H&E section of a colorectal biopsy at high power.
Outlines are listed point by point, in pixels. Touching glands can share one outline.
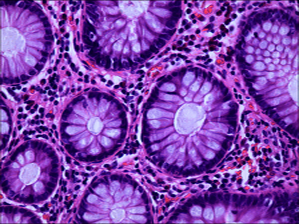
The tissue shows benign colorectal glands without dysplasia.
Crypts:
0,0 0,83 18,83 44,65 51,31 41,7 33,0
0,99 0,149 1,149 7,144 10,135 11,119 7,106
40,140 22,143 0,169 0,188 9,199 23,203 46,199 55,188 57,155 48,143
0,207 0,223 41,223 34,213 22,208
106,93 92,91 80,95 62,114 62,141 68,152 79,160 99,160 113,153 124,139 124,108
74,223 151,223 148,199 145,191 135,181 123,175 108,175 86,190
83,48 99,66 112,70 142,63 174,32 180,0 85,0
197,67 177,68 158,81 142,118 146,152 177,175 200,174 214,166 230,147 237,104 227,88
298,192 193,196 166,223 298,223
272,9 248,20 237,39 236,60 254,100 298,138 298,21